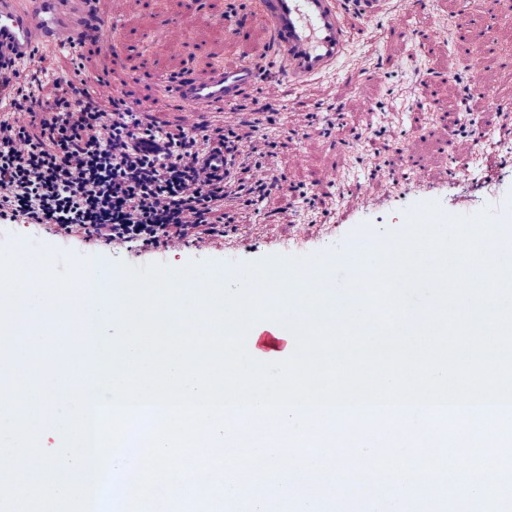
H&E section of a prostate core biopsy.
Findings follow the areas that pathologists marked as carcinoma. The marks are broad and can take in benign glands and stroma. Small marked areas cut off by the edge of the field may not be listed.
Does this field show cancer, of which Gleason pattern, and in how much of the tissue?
No carcinoma. Benign prostate.